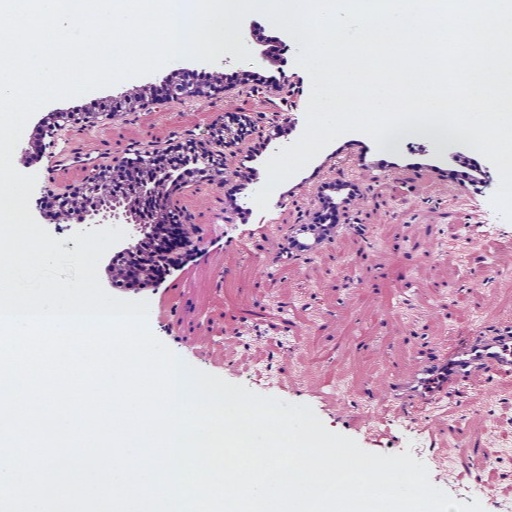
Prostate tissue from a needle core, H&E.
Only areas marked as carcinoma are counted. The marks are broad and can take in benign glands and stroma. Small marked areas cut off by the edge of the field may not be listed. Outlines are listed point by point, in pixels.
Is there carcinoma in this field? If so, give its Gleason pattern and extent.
No carcinoma. Benign prostate.